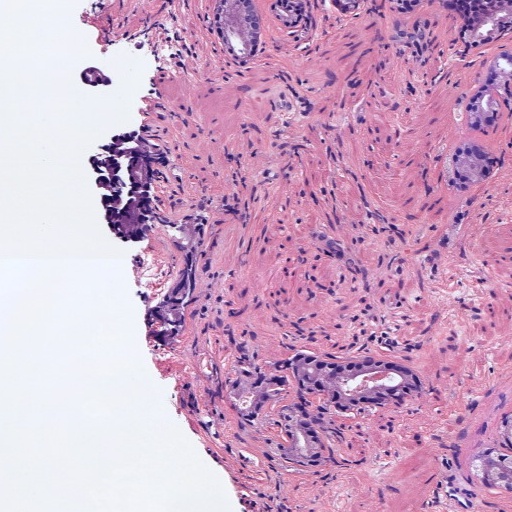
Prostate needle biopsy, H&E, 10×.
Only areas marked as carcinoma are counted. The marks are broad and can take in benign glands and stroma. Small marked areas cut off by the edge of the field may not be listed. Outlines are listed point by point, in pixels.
Adenocarcinoma of the prostate, Gleason pattern 3 in about 20% of the tissue.
Pattern 3:
200,0 208,60 242,95 294,90 332,63 445,72 477,61 440,139 436,190 463,209 511,191 511,0
511,409 496,421 492,429 480,431 464,440 457,453 457,457 464,467 498,494 511,495